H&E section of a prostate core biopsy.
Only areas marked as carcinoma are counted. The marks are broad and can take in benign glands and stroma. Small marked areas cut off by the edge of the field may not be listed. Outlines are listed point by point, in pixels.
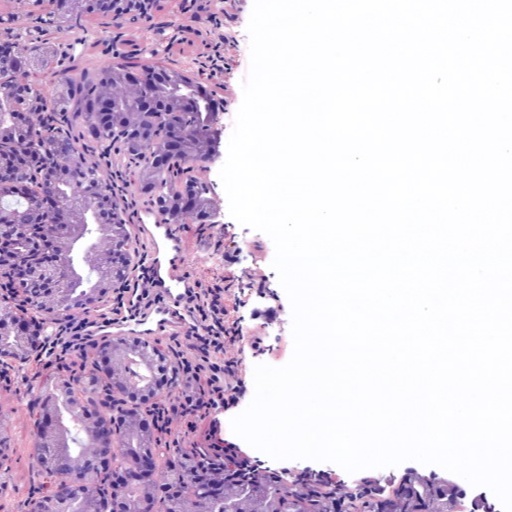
Diagnosis: adenocarcinoma of the prostate
Gleason pattern 4: about 90% of the tissue
Cribriform pattern: absent.
Pattern 4:
(0, 0) (0, 511) (435, 511) (369, 474) (270, 490) (208, 451) (226, 272) (198, 145) (239, 0)